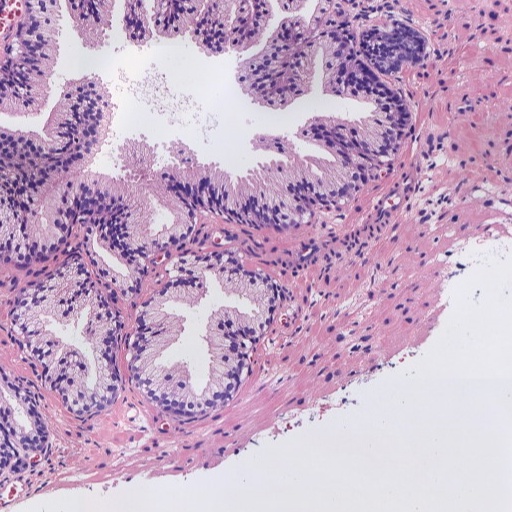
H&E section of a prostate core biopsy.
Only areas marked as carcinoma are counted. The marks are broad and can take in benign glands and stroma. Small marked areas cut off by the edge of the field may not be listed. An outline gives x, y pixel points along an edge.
No carcinoma. Benign prostate.